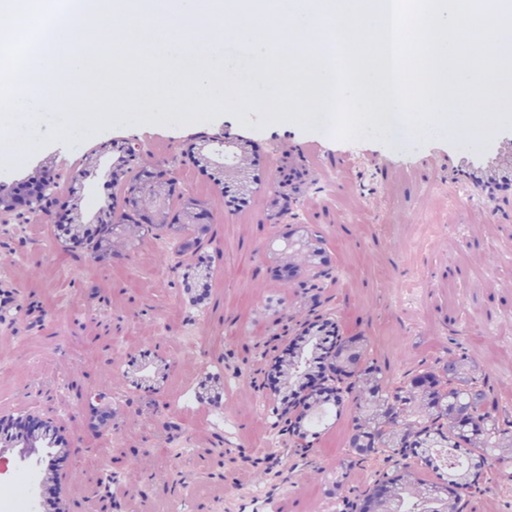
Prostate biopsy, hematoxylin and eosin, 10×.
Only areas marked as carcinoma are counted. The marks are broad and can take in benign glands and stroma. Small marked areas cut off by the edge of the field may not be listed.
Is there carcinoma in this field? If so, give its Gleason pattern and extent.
Yes: prostatic adenocarcinoma, Gleason pattern 4.
Pattern 4 in about 40% of the tissue.